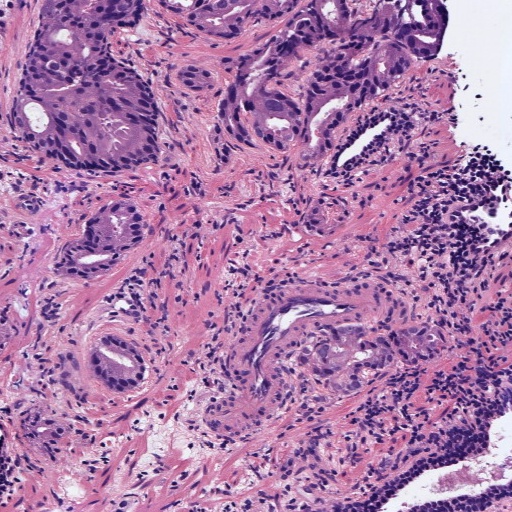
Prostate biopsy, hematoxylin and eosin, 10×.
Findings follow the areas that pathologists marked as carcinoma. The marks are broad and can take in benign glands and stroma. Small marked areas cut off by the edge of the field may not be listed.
Diagnosis: adenocarcinoma
Gleason pattern 4: about 10% of the tissue